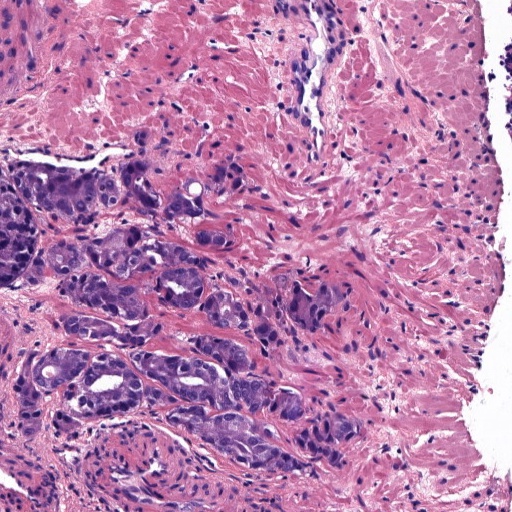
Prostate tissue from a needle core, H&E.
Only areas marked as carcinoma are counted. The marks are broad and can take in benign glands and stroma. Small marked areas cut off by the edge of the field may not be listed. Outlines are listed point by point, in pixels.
Diagnosis: prostatic adenocarcinoma
Gleason pattern 4: about 15% of the tissue
Gleason pattern 5: under 5% of the tissue
Gleason pattern 3: under 5% of the tissue
Pattern 4:
(47, 246) (47, 257) (60, 272) (54, 292) (78, 304) (62, 314) (62, 334) (74, 341) (118, 346) (183, 404) (166, 414) (166, 422) (255, 473) (299, 473) (322, 460) (338, 468) (346, 466) (339, 444) (357, 436) (357, 422) (321, 414) (299, 432) (295, 424) (306, 411) (306, 398) (294, 387) (274, 387) (257, 375) (247, 374) (252, 362) (243, 348) (247, 338) (268, 348) (281, 348) (279, 335) (290, 327) (317, 333) (321, 316) (344, 298) (334, 283) (322, 284) (309, 294) (291, 276) (277, 271) (271, 276) (276, 294) (250, 304) (242, 303) (227, 288) (218, 288) (203, 303) (217, 333) (214, 337) (185, 336) (198, 353) (190, 362) (142, 349) (161, 332) (163, 324) (160, 318) (146, 316) (149, 306) (140, 292) (140, 277) (172, 264) (201, 268) (207, 263) (203, 258) (148, 238) (132, 226) (81, 243) (60, 238)
Pattern 5:
(161, 204) (159, 198) (147, 194) (136, 185) (136, 180) (145, 175) (151, 166) (146, 161) (145, 149) (148, 142) (148, 133) (144, 129) (138, 130) (135, 134) (138, 147) (137, 155) (134, 159) (128, 161) (118, 175) (119, 178) (116, 182) (109, 175) (98, 180) (89, 174) (83, 174) (75, 178) (63, 168) (40, 165) (39, 163) (18, 161) (5, 167) (10, 182) (31, 208) (37, 211) (59, 212) (69, 219) (77, 220) (84, 226) (93, 224) (100, 216) (101, 209) (114, 205) (122, 196) (120, 194) (122, 188) (138, 196) (150, 208) (155, 210)
(37, 349) (28, 352) (19, 377) (13, 386) (13, 391) (19, 403) (20, 424) (18, 430) (23, 436) (35, 436) (43, 426) (43, 410) (39, 407) (41, 395) (33, 383) (33, 378) (30, 376) (30, 365) (38, 353)
Pattern 3:
(32, 368) (35, 384) (60, 386) (72, 411) (85, 417) (128, 415) (136, 412) (143, 401) (140, 378) (115, 351) (102, 350) (89, 359) (80, 347) (56, 346) (43, 354)
(160, 271) (152, 284) (153, 291) (160, 300) (181, 311) (196, 307) (204, 296) (205, 285) (196, 271) (181, 267)